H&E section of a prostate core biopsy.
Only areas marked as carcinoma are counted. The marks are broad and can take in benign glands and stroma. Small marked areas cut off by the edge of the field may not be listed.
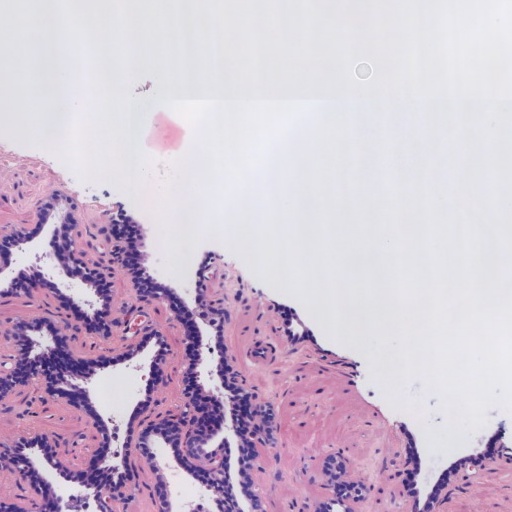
No carcinoma. Benign prostate.